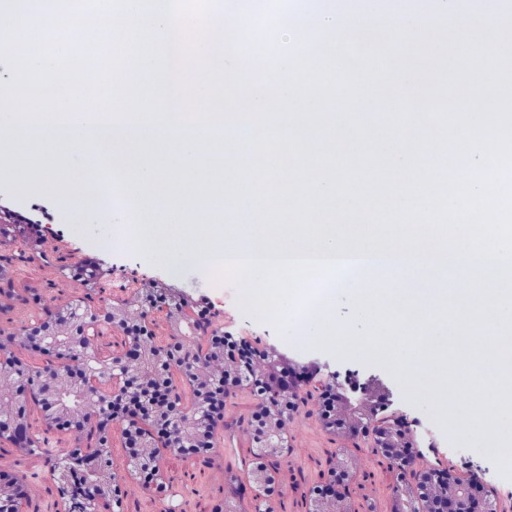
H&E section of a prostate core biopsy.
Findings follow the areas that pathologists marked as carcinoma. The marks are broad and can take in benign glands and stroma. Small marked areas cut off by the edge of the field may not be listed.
Diagnosis: prostatic adenocarcinoma
Gleason pattern 4: about 90% of the tissue